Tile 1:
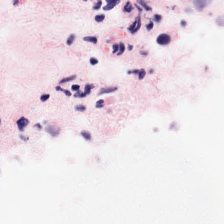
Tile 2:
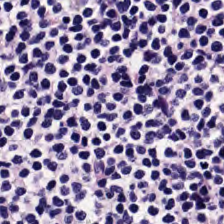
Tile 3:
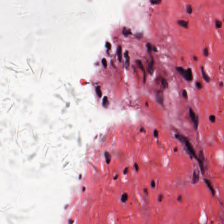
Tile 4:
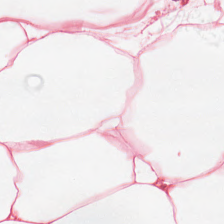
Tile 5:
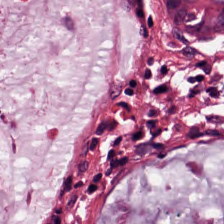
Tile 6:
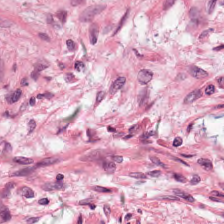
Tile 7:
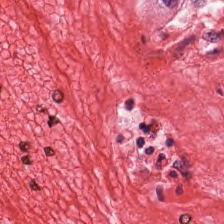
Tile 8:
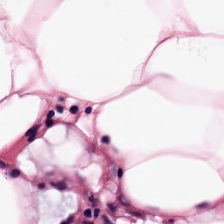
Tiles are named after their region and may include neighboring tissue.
Gastric cancer specimens, H&E, small tiles scanned at 20×.
Tile 1: mucin.
Tile 2: lymphocyte aggregate.
Tile 3: debris.
Tile 4: adipose tissue.
Tile 5: mucin.
Tile 6: stroma.
Tile 7: debris.
Tile 8: adipose tissue.